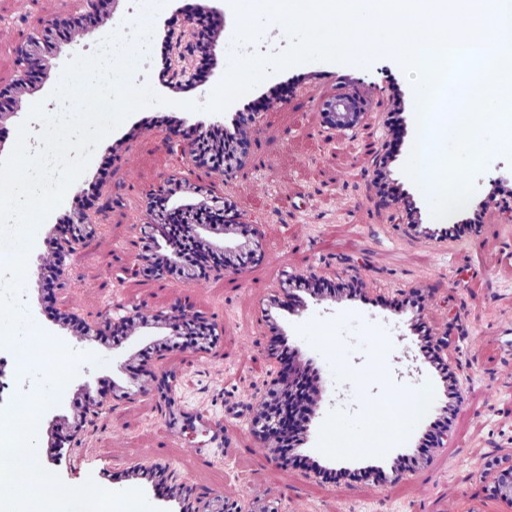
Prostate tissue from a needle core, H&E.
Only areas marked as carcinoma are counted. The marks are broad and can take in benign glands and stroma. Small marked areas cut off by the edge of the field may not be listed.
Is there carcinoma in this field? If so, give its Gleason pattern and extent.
Yes: adenocarcinoma of the prostate, Gleason pattern 4.
Pattern 4 in under 5% of the tissue.